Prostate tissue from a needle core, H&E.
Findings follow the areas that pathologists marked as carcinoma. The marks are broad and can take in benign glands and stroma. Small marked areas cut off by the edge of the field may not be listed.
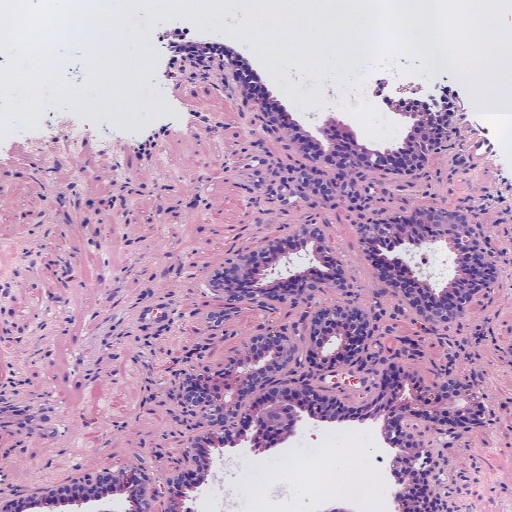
No carcinoma. Benign prostate.